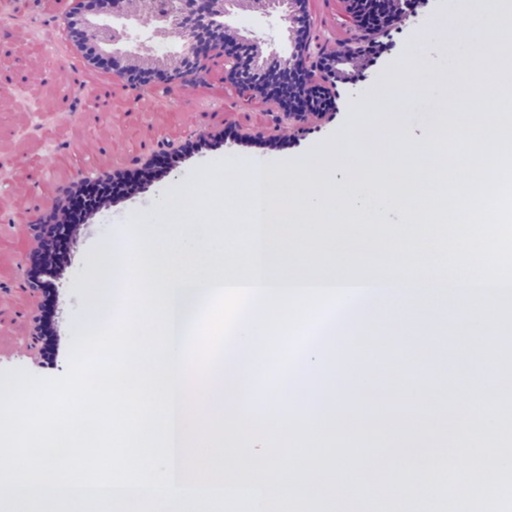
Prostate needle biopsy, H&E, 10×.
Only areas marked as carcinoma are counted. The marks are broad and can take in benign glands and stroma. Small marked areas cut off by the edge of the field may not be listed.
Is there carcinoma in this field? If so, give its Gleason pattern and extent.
Benign prostatic tissue; no carcinoma.